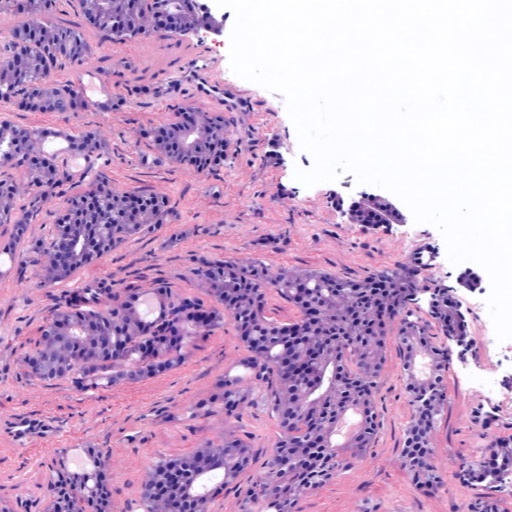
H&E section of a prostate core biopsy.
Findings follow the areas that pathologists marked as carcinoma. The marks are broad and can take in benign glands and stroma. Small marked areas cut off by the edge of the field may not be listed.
Diagnosis: adenocarcinoma
Gleason pattern 4: about 85% of the tissue
No cribriform glands.